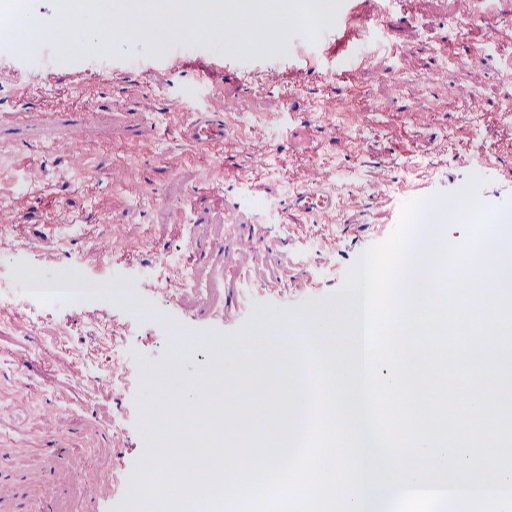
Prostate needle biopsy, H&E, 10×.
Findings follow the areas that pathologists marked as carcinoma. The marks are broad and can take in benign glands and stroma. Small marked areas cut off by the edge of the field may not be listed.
No carcinoma. Benign prostate.